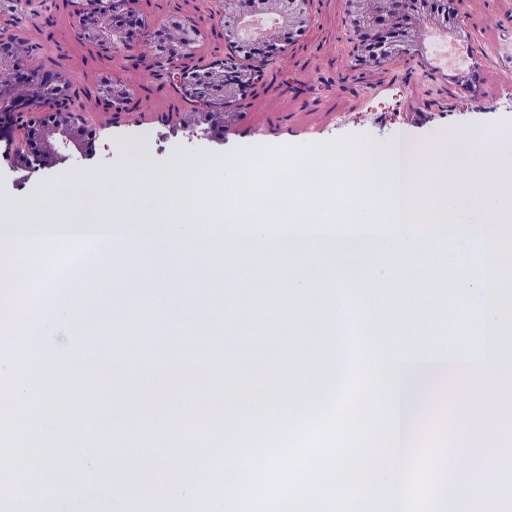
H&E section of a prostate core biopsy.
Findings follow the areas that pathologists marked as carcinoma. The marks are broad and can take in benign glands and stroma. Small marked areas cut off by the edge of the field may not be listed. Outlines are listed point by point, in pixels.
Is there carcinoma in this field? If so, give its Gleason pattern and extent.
Yes: prostatic adenocarcinoma, Gleason pattern 4.
Pattern 4 in about 65% of the tissue.
Pattern 4:
0,0 0,144 30,179 90,154 89,100 128,114 179,96 199,120 239,120 273,65 324,34 343,76 405,57 452,96 482,92 474,0 189,0 157,22 131,1 68,0 68,16 64,0; excluding 102,6 103,7 92,19 80,27 76,35 76,43 79,49 93,55 97,55 101,58 101,61 118,61 118,58 122,56 129,57 130,59 126,65 114,72 103,72 90,82 86,96 82,88 77,87 73,81 69,79 59,57 58,50 56,49 56,39 61,31 60,30 64,27 66,22 68,22 70,16 85,16